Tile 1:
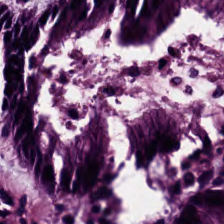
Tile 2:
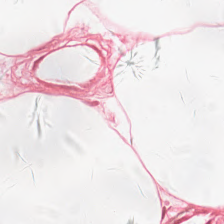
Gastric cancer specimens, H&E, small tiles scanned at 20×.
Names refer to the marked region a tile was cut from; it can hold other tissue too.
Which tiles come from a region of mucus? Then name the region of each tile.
None of them.
Tile 1: tumor epithelium.
Tile 2: adipose tissue.